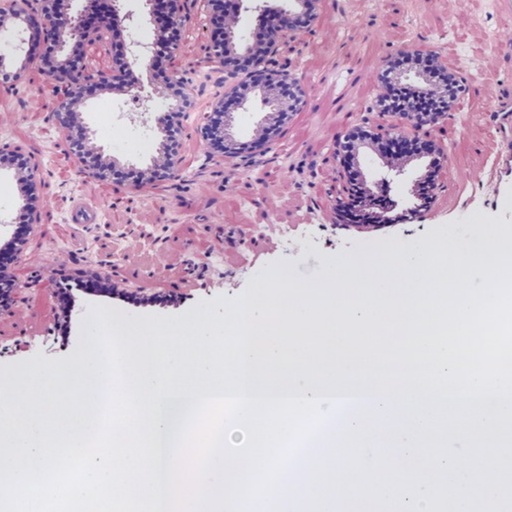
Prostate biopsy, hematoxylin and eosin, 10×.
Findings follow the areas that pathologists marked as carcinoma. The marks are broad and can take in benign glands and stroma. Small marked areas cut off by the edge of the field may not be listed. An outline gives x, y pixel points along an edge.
Benign prostatic tissue; no carcinoma.